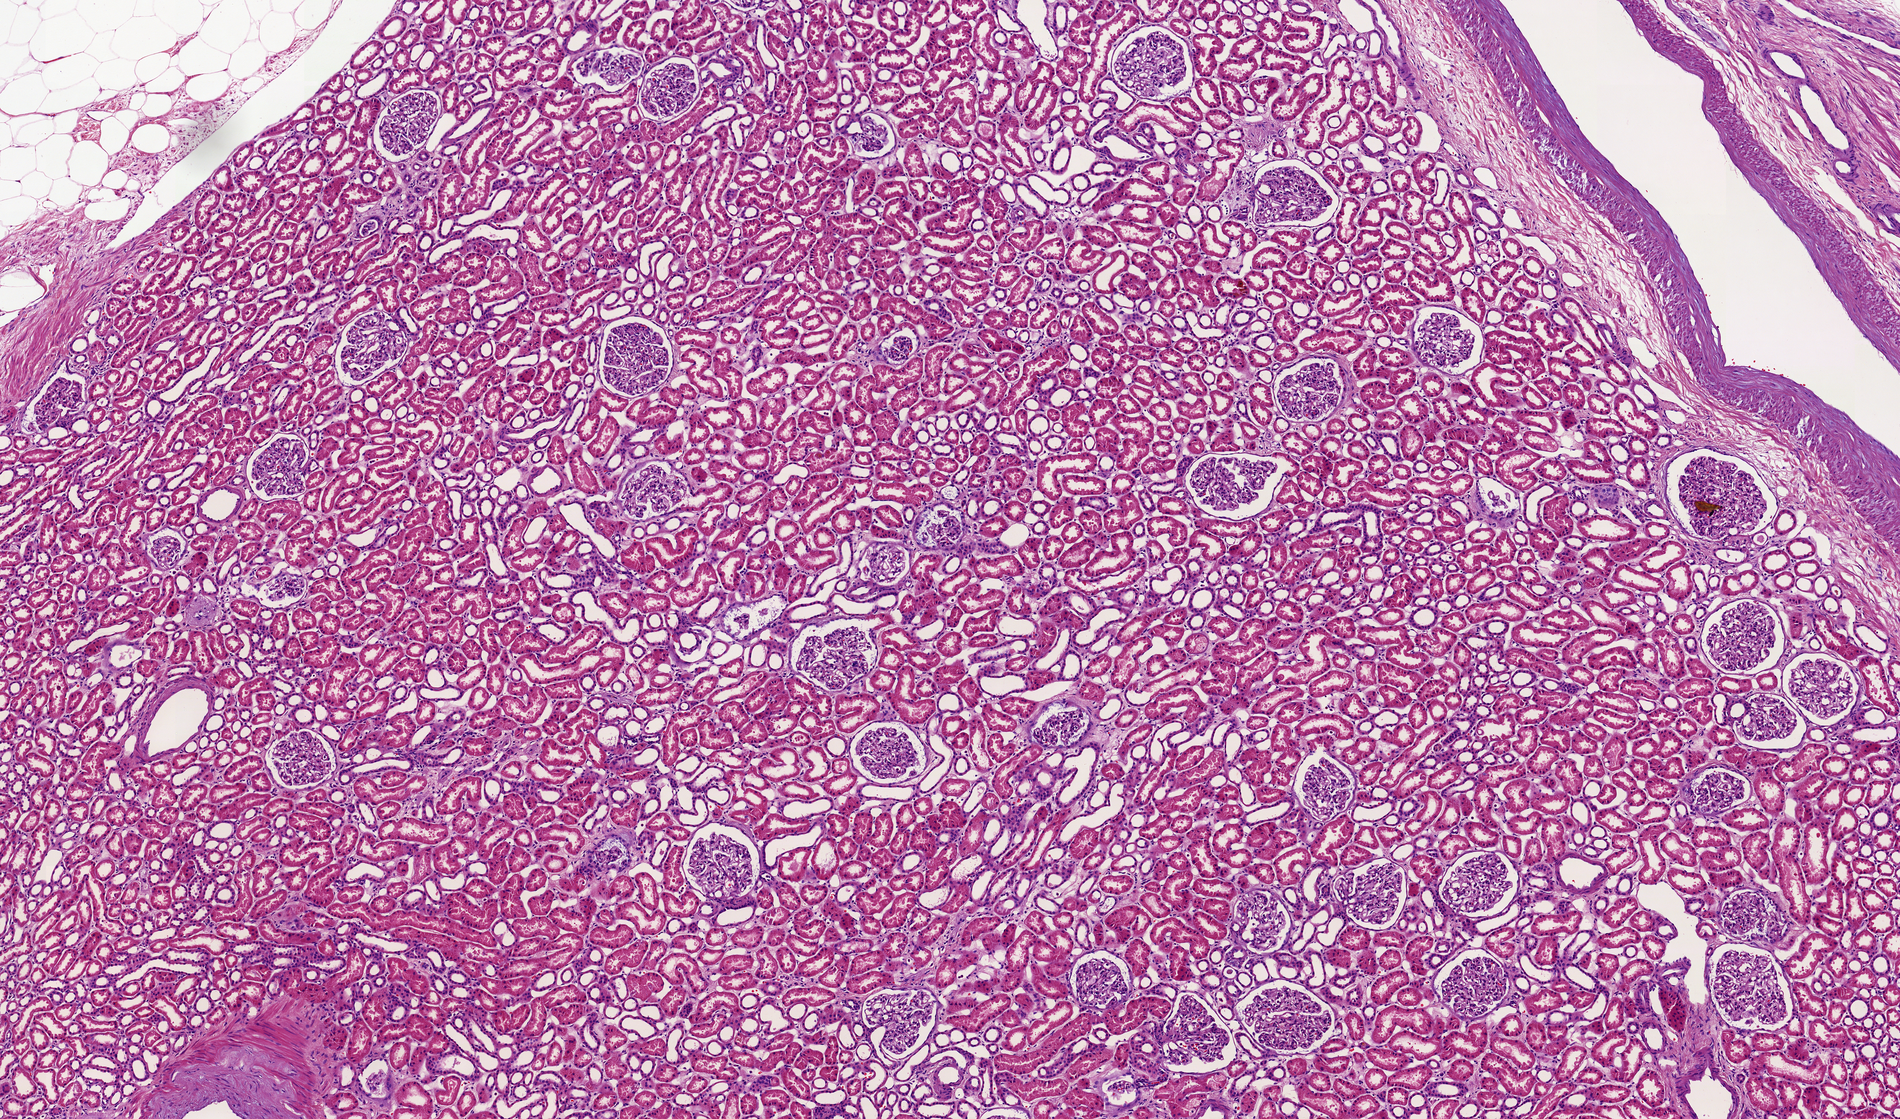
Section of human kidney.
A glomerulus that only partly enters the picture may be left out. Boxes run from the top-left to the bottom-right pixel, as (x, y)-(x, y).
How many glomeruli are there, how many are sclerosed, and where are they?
41 glomeruli: 40 normal and 1 sclerosed, so 2% are sclerosed.
Normal:
- (20, 365)-(87, 437)
- (143, 527)-(188, 571)
- (244, 430)-(308, 503)
- (252, 568)-(309, 611)
- (264, 728)-(337, 793)
- (336, 310)-(408, 386)
- (373, 88)-(442, 163)
- (572, 41)-(644, 90)
- (597, 315)-(674, 397)
- (616, 459)-(690, 523)
- (638, 55)-(700, 120)
- (673, 818)-(760, 903)
- (787, 611)-(881, 692)
- (847, 110)-(899, 159)
- (849, 716)-(930, 789)
- (857, 540)-(913, 588)
- (860, 985)-(941, 1063)
- (881, 325)-(920, 366)
- (913, 502)-(967, 553)
- (1028, 700)-(1091, 752)
- (1068, 947)-(1136, 1015)
- (1109, 22)-(1196, 104)
- (1156, 991)-(1240, 1080)
- (1185, 452)-(1299, 524)
- (1228, 887)-(1294, 957)
- (1238, 978)-(1338, 1055)
- (1253, 155)-(1340, 230)
- (1274, 353)-(1349, 426)
- (1290, 747)-(1356, 822)
- (1342, 852)-(1410, 934)
- (1412, 303)-(1484, 377)
- (1434, 945)-(1509, 1022)
- (1438, 844)-(1524, 925)
- (1662, 447)-(1780, 545)
- (1683, 759)-(1756, 818)
- (1699, 594)-(1788, 680)
- (1707, 942)-(1799, 1036)
- (1718, 886)-(1788, 944)
- (1728, 690)-(1808, 758)
- (1785, 650)-(1863, 725)
Sclerosed:
- (183, 595)-(218, 628)